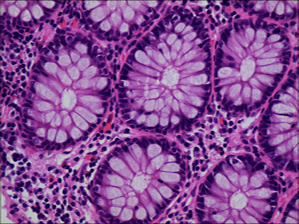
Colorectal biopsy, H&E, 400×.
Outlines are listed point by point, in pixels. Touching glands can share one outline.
Findings: bland colorectal crypts without dysplasia.
Crypts:
(0, 14) (17, 15) (22, 19) (38, 18) (64, 0) (0, 0)
(79, 32) (55, 35) (31, 67) (23, 122) (37, 147) (64, 149) (86, 139) (103, 119) (110, 79) (96, 46)
(83, 8) (98, 38) (118, 39) (147, 20) (160, 0) (83, 0)
(164, 137) (139, 136) (123, 142) (98, 167) (90, 193) (107, 223) (152, 223) (184, 186) (184, 161)
(200, 17) (162, 18) (128, 55) (118, 91) (122, 117) (131, 126) (163, 133) (190, 130) (210, 93) (210, 58)
(272, 169) (249, 152) (228, 155) (199, 186) (199, 223) (268, 223) (276, 206)
(278, 27) (249, 18) (224, 29) (215, 50) (214, 75) (223, 109) (234, 113) (256, 108) (274, 89) (290, 57) (288, 39)
(298, 78) (288, 79) (276, 92) (259, 124) (260, 145) (267, 155) (292, 171) (298, 171)